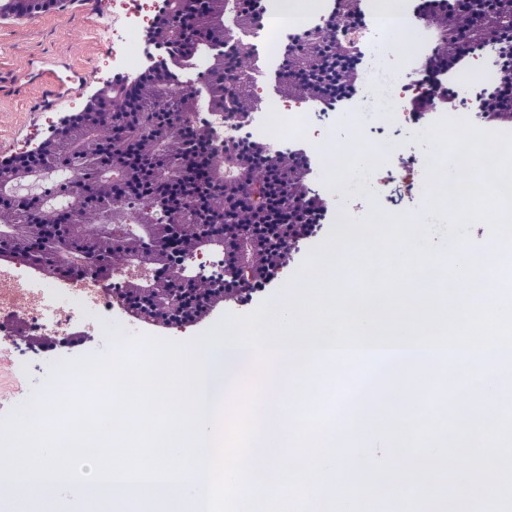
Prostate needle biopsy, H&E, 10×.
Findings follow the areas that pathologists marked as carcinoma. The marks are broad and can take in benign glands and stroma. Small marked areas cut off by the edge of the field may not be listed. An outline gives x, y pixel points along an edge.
Adenocarcinoma, Gleason pattern 4 in about 65% of the tissue.
Cribriform glands are present.
Pattern 4:
268,0 164,0 139,74 38,139 0,149 0,354 88,343 89,330 47,301 47,284 186,330 254,291 326,223 298,151 245,139